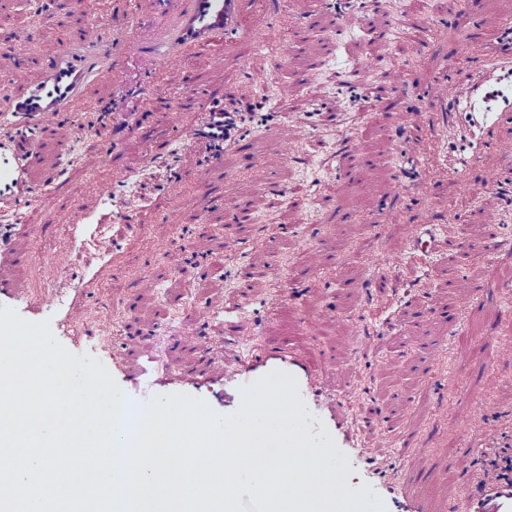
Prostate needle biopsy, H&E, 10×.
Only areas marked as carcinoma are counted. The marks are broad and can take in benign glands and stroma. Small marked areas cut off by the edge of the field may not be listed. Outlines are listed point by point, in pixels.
Benign prostatic tissue; no carcinoma.